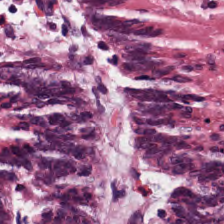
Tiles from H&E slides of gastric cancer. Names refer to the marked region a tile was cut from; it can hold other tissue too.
Tumor epithelium.
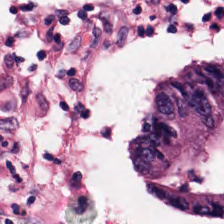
Tumor epithelium.
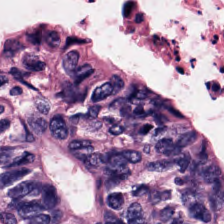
Tumor epithelium.
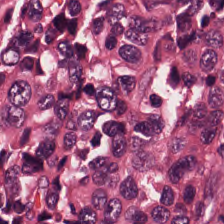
Tumor epithelium.
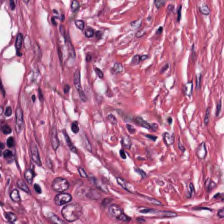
Stroma.
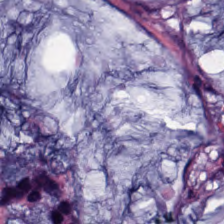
Mucin.